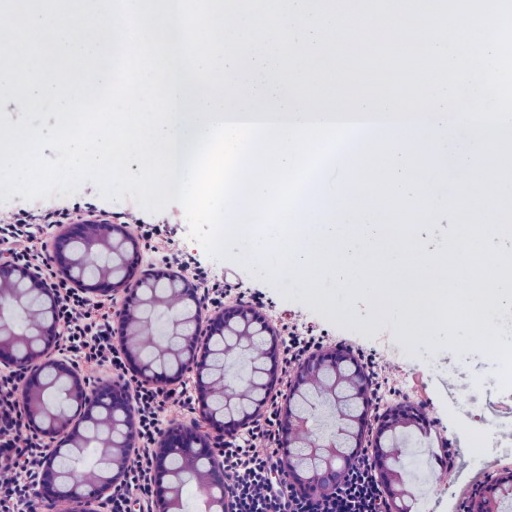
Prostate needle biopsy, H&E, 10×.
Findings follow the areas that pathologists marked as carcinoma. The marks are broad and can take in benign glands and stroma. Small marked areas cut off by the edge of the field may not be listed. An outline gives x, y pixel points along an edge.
Benign prostatic tissue; no carcinoma.